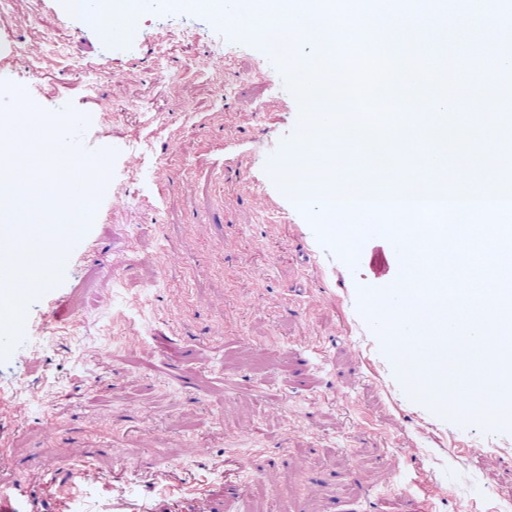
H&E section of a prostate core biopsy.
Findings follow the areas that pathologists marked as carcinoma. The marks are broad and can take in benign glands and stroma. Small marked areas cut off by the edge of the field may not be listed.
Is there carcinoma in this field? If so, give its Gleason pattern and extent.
No carcinoma. Benign prostate.